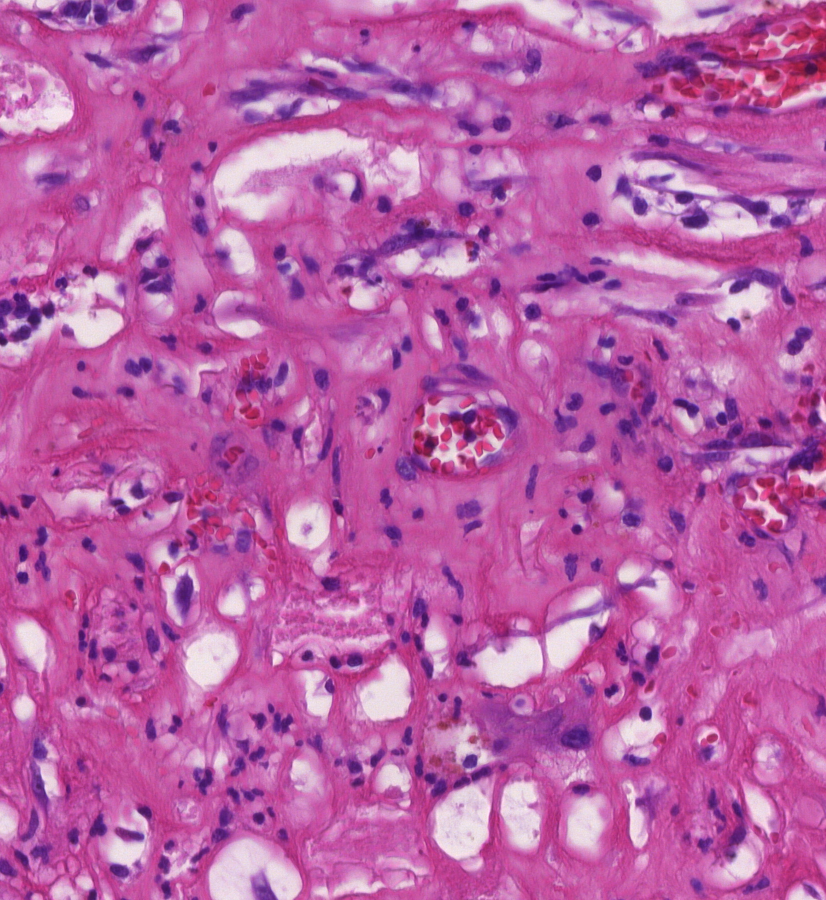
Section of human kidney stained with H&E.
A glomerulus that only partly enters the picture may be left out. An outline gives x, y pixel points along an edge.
This field holds no glomerulus.